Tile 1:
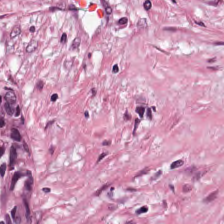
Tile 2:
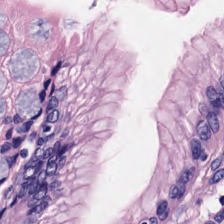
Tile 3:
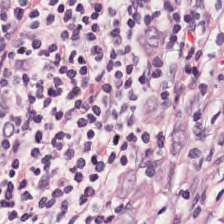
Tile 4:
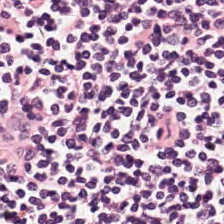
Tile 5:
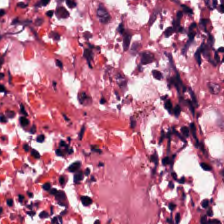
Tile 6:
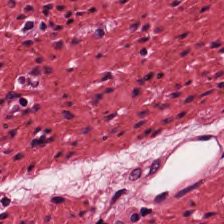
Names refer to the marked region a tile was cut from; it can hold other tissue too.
Gastric cancer specimens, H&E, small tiles scanned at 20×.
Tile 1: stroma.
Tile 2: normal mucosa.
Tile 3: lymphocyte aggregate.
Tile 4: lymphocyte aggregate.
Tile 5: debris.
Tile 6: muscle.